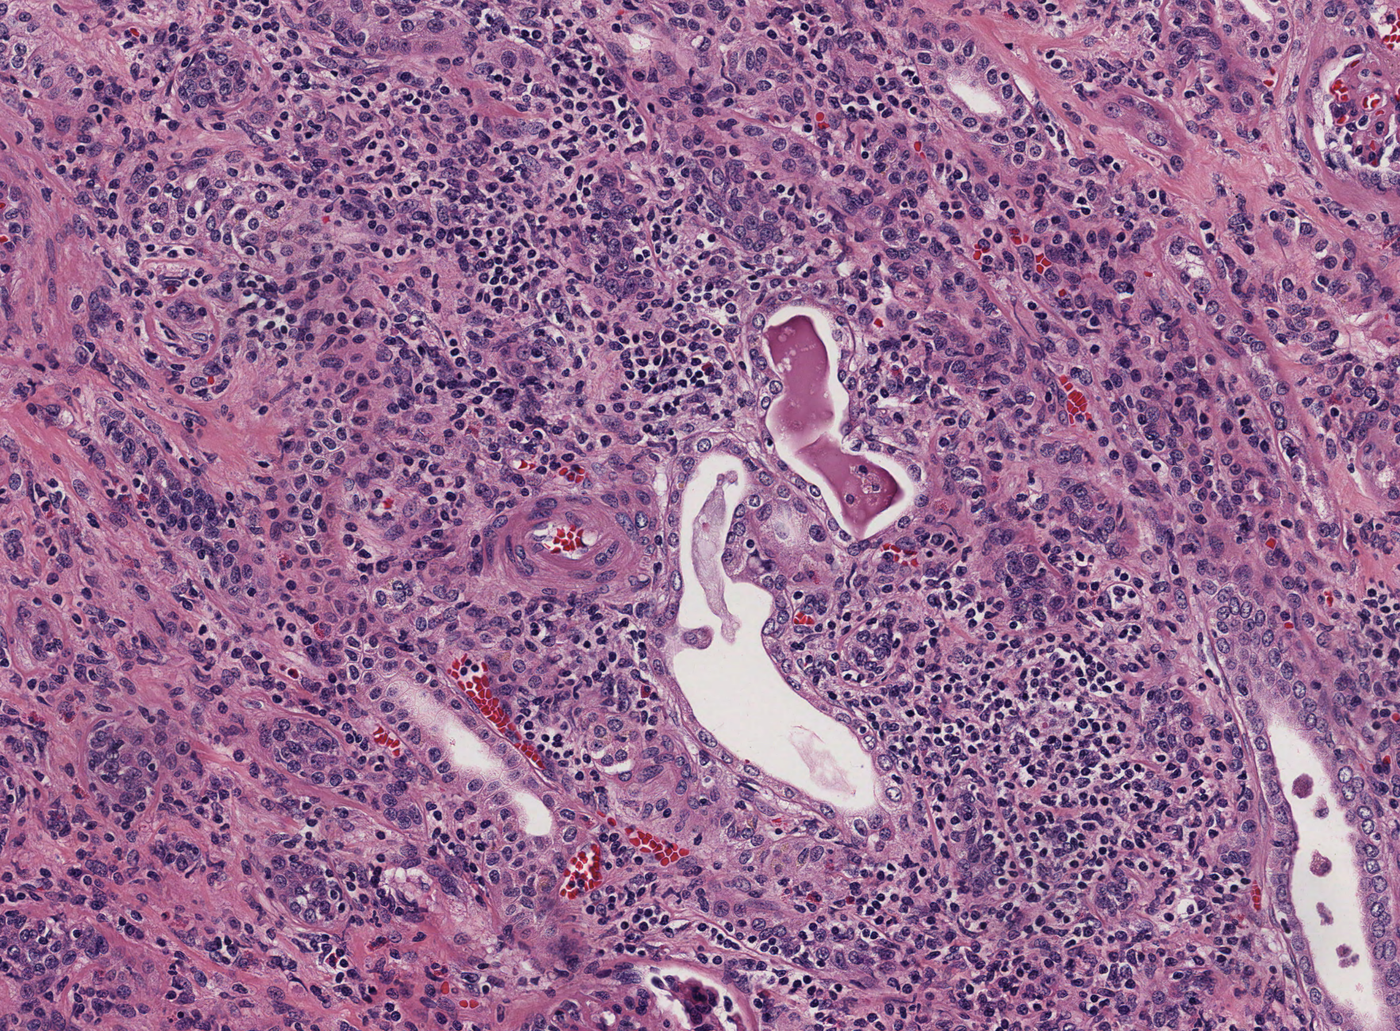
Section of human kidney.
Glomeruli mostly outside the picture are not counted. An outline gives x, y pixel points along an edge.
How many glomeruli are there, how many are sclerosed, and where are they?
2 glomeruli, none sclerosed.
Normal:
- 776,1009 740,963 682,955 633,958 527,1002 509,1030 776,1030 (cut by the edge)
- 1399,24 1336,39 1308,72 1301,112 1320,177 1370,201 1399,202 (cut by the edge)